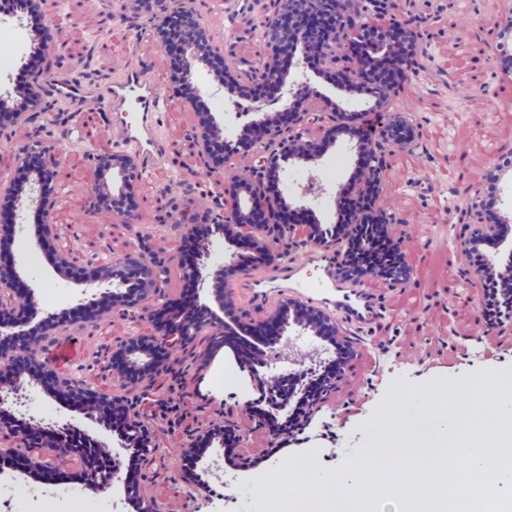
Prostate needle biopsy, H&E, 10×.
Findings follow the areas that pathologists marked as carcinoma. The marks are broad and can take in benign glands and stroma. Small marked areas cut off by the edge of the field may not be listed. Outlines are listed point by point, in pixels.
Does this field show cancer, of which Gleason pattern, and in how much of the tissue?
No carcinoma. Benign prostate.